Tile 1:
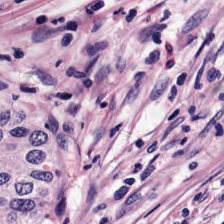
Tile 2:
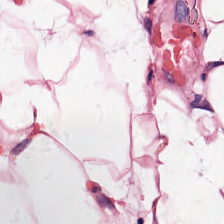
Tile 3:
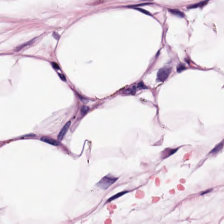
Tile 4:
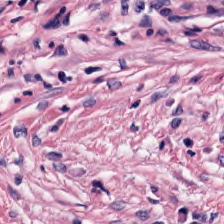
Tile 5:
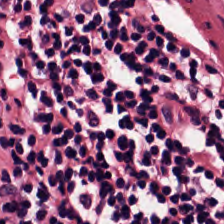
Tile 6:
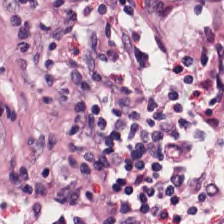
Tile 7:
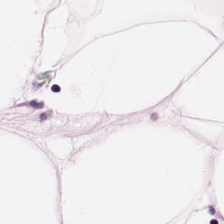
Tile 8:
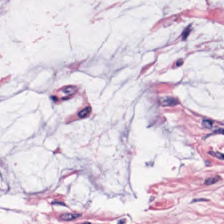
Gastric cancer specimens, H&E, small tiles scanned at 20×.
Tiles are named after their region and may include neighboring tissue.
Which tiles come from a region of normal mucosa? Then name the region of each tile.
None of them.
Tile 1: stroma.
Tile 2: adipose tissue.
Tile 3: adipose tissue.
Tile 4: stroma.
Tile 5: lymphocyte aggregate.
Tile 6: lymphocyte aggregate.
Tile 7: adipose tissue.
Tile 8: mucus.